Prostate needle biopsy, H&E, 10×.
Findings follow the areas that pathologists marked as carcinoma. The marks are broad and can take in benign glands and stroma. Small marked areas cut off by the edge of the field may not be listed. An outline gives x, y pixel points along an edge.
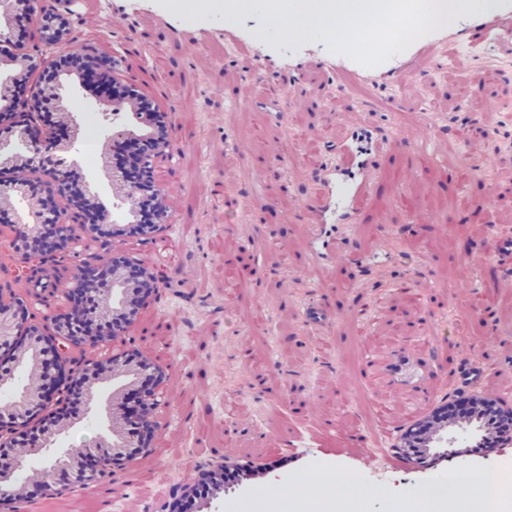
Benign prostatic tissue; no carcinoma.